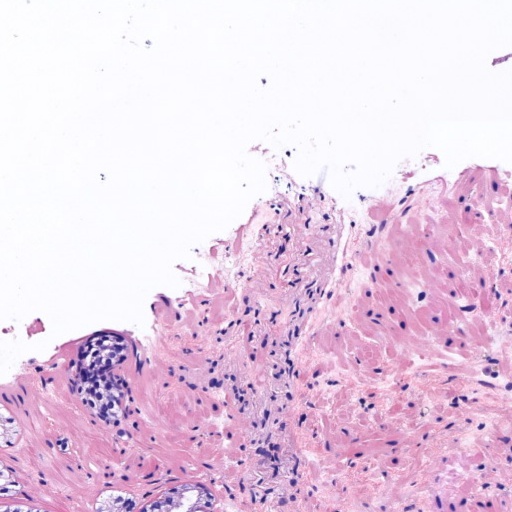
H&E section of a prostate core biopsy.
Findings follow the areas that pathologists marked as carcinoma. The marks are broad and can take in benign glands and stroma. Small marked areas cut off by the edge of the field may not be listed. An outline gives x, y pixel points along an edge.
Adenocarcinoma, Gleason pattern 3 in about 20% of the tissue.
Pattern 3:
(0, 380) (0, 511) (226, 511) (199, 474) (153, 492) (128, 484) (151, 408) (148, 364) (128, 332) (83, 332)